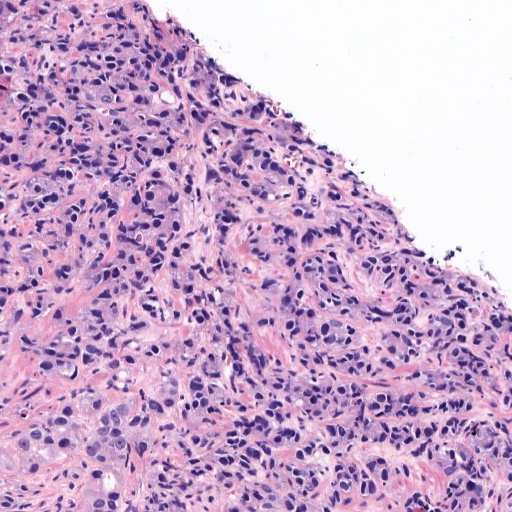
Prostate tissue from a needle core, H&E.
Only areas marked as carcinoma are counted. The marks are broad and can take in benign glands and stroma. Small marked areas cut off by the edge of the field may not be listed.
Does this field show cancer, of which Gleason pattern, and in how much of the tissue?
Yes: adenocarcinoma of the prostate, Gleason pattern 5.
Pattern 5 in nearly all of the tissue.